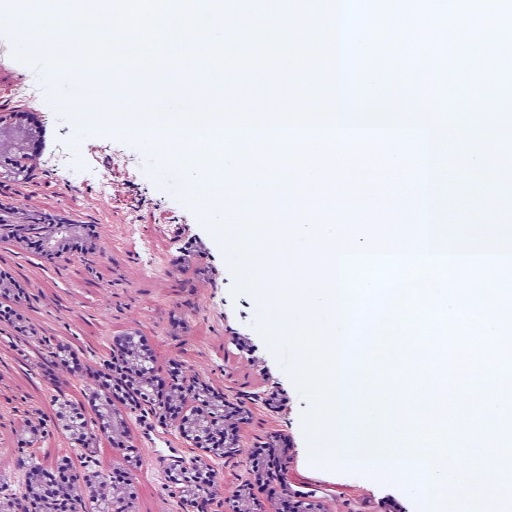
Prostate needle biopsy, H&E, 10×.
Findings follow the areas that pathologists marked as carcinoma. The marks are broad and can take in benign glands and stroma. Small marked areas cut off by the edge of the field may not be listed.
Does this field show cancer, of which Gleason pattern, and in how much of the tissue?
Yes: adenocarcinoma of the prostate, Gleason pattern 4.
Pattern 4 in under 5% of the tissue.
Cribriform pattern: absent.